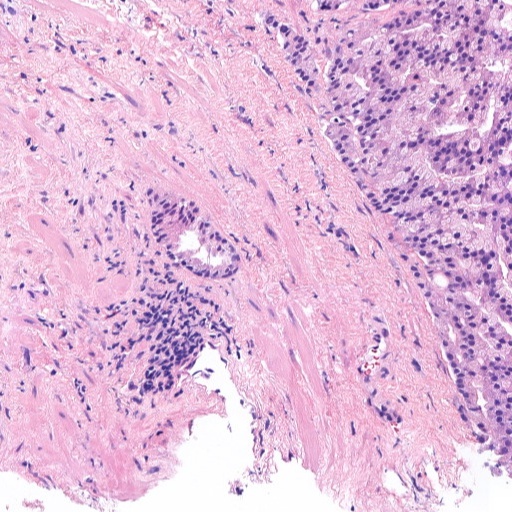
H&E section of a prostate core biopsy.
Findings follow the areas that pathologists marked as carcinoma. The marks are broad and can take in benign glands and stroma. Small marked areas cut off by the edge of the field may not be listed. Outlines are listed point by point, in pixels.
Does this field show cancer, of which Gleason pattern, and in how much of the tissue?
Yes: adenocarcinoma, Gleason pattern 4.
Pattern 4 in about 25% of the tissue.
Pattern 4:
300,0 355,54 325,154 441,310 471,438 511,468 511,0